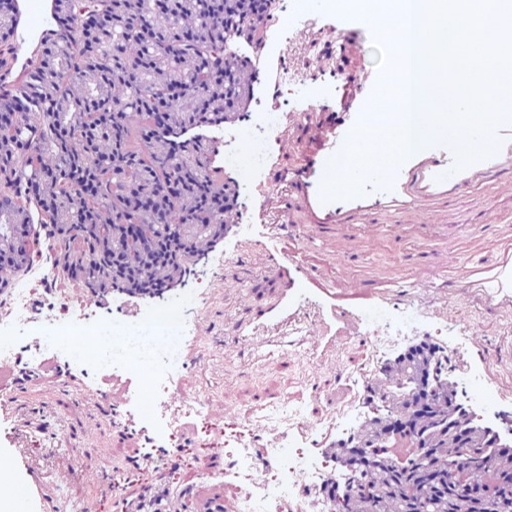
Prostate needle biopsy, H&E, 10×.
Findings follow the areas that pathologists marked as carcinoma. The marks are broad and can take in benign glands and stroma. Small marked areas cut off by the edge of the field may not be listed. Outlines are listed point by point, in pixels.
Adenocarcinoma of the prostate, Gleason pattern 4 in about 40% of the tissue.
Pattern 4:
(0, 0) (0, 325) (132, 317) (143, 301) (186, 287) (198, 301) (245, 273) (264, 242) (271, 110) (301, 22) (258, 95) (289, 0) (48, 0) (34, 39) (21, 34) (22, 0)